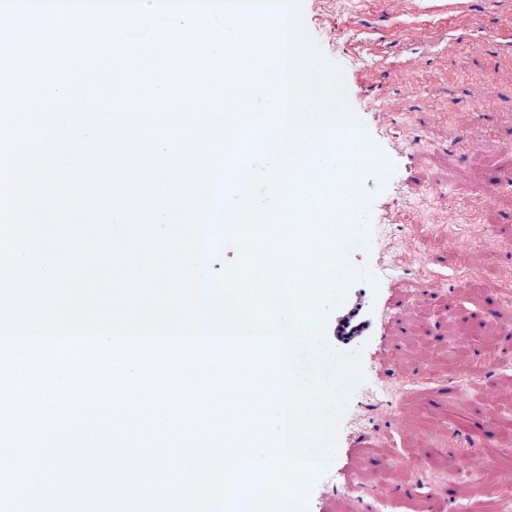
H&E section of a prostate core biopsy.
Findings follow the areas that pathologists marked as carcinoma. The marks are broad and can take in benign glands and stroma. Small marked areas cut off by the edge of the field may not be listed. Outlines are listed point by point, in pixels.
Benign prostatic tissue; no carcinoma.